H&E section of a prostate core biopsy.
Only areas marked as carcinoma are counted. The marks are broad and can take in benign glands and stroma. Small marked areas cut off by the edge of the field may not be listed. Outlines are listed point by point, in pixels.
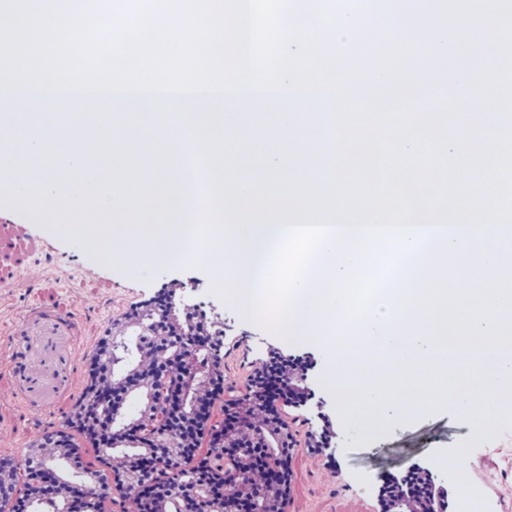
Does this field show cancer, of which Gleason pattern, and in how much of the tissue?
Yes: adenocarcinoma, Gleason pattern 4.
Pattern 4 in about 55% of the tissue.
There is a cribriform component.
Pattern 4:
316,359 268,346 242,393 222,401 222,422 201,448 223,387 221,338 204,309 182,303 181,279 103,331 86,388 60,419 76,435 42,430 22,464 0,450 0,511 112,511 112,476 117,511 129,501 134,511 291,511 297,442 282,404 309,402 304,378